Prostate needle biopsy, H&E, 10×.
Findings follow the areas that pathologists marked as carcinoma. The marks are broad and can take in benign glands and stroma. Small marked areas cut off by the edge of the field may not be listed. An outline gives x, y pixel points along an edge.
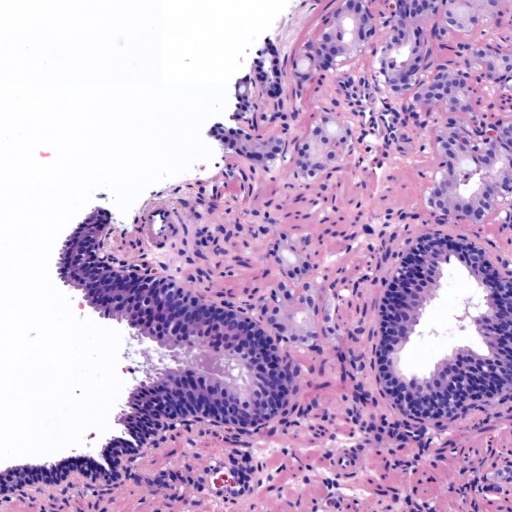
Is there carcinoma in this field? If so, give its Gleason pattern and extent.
Yes: adenocarcinoma of the prostate, Gleason pattern 4.
Pattern 4 in about 20% of the tissue.
Pattern 4:
212,125 211,140 230,163 267,172 294,164 315,185 338,170 350,146 362,148 340,109 338,80 369,67 387,97 407,93 414,110 448,110 435,133 424,214 437,224 486,224 511,196 511,53 485,33 485,22 507,18 511,0 390,0 377,28 369,0 341,0 325,28 293,52 271,133
275,230 266,256 280,279 265,291 258,315 272,333 302,350 314,351 326,333 336,326 339,316 337,295 329,289 322,291 314,284 315,270 306,276 308,262 314,266 308,258 313,244 312,235 309,232